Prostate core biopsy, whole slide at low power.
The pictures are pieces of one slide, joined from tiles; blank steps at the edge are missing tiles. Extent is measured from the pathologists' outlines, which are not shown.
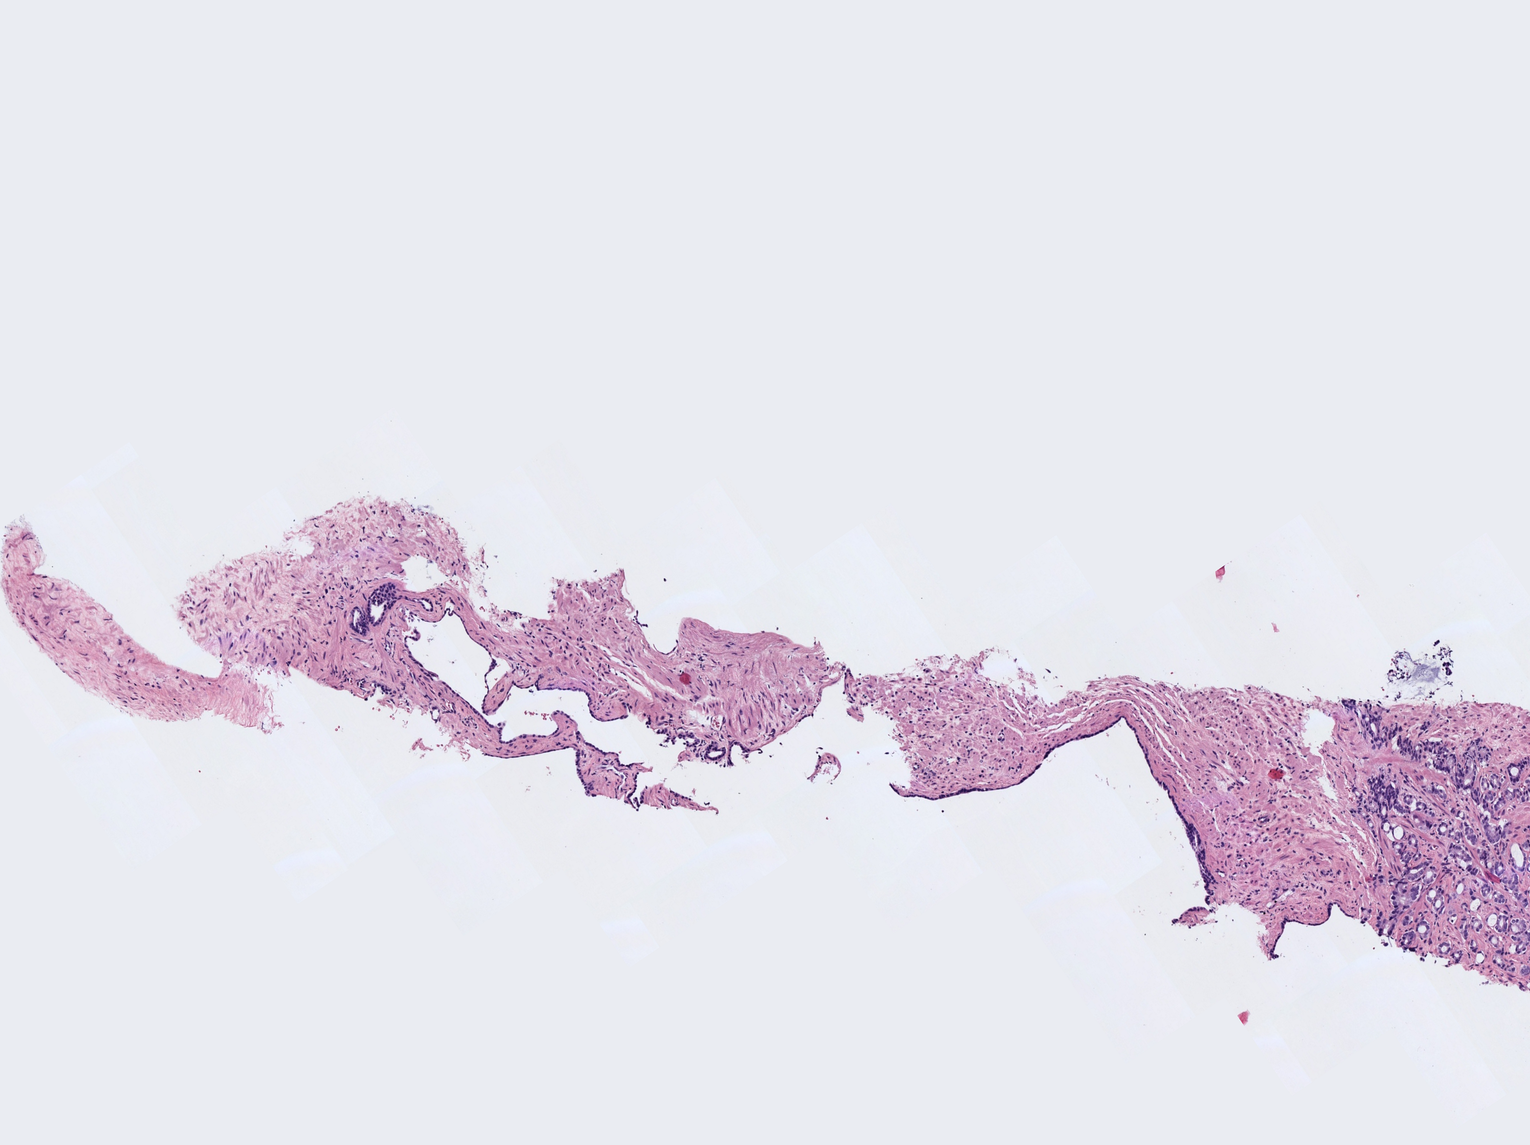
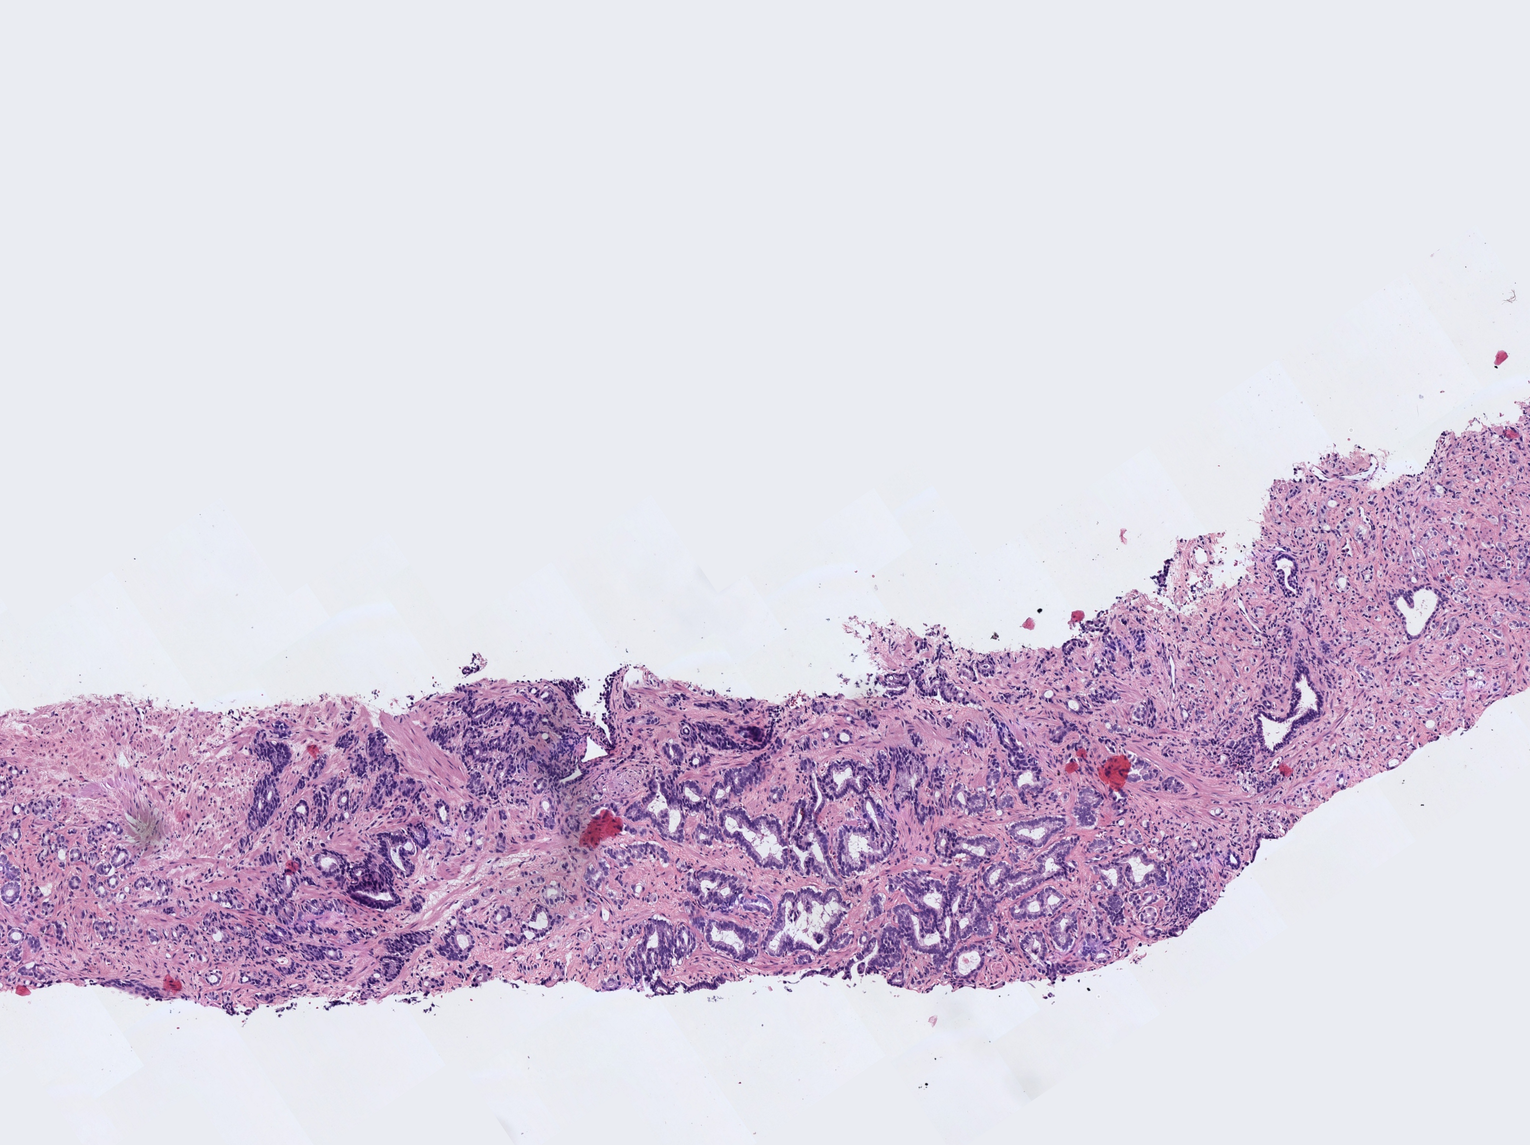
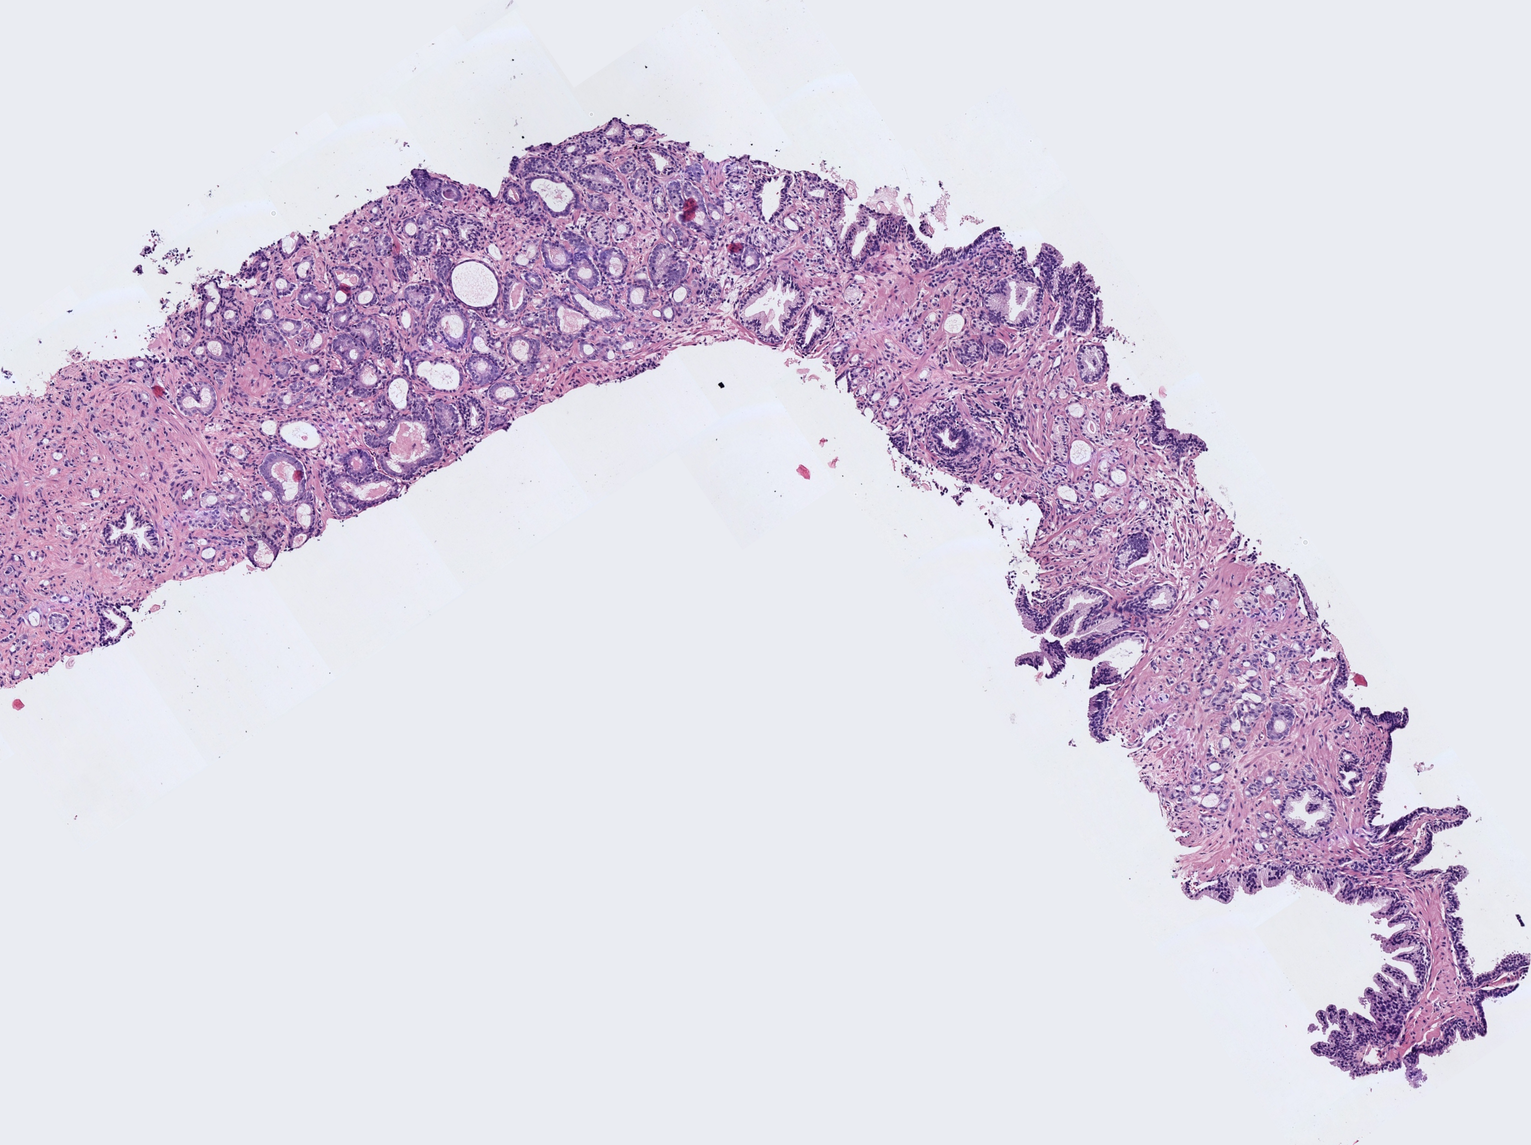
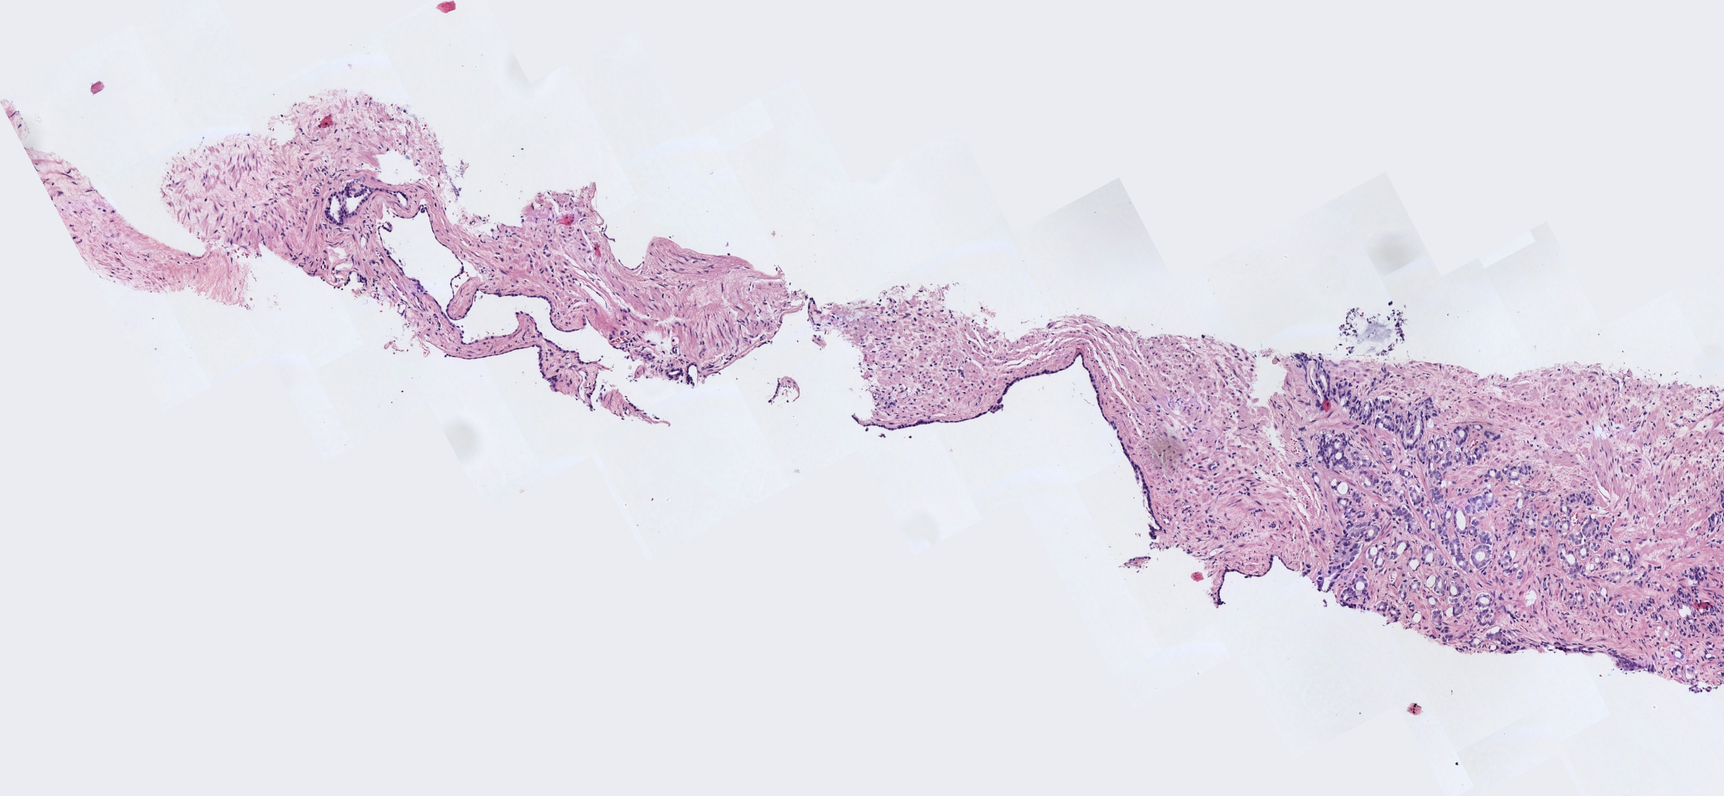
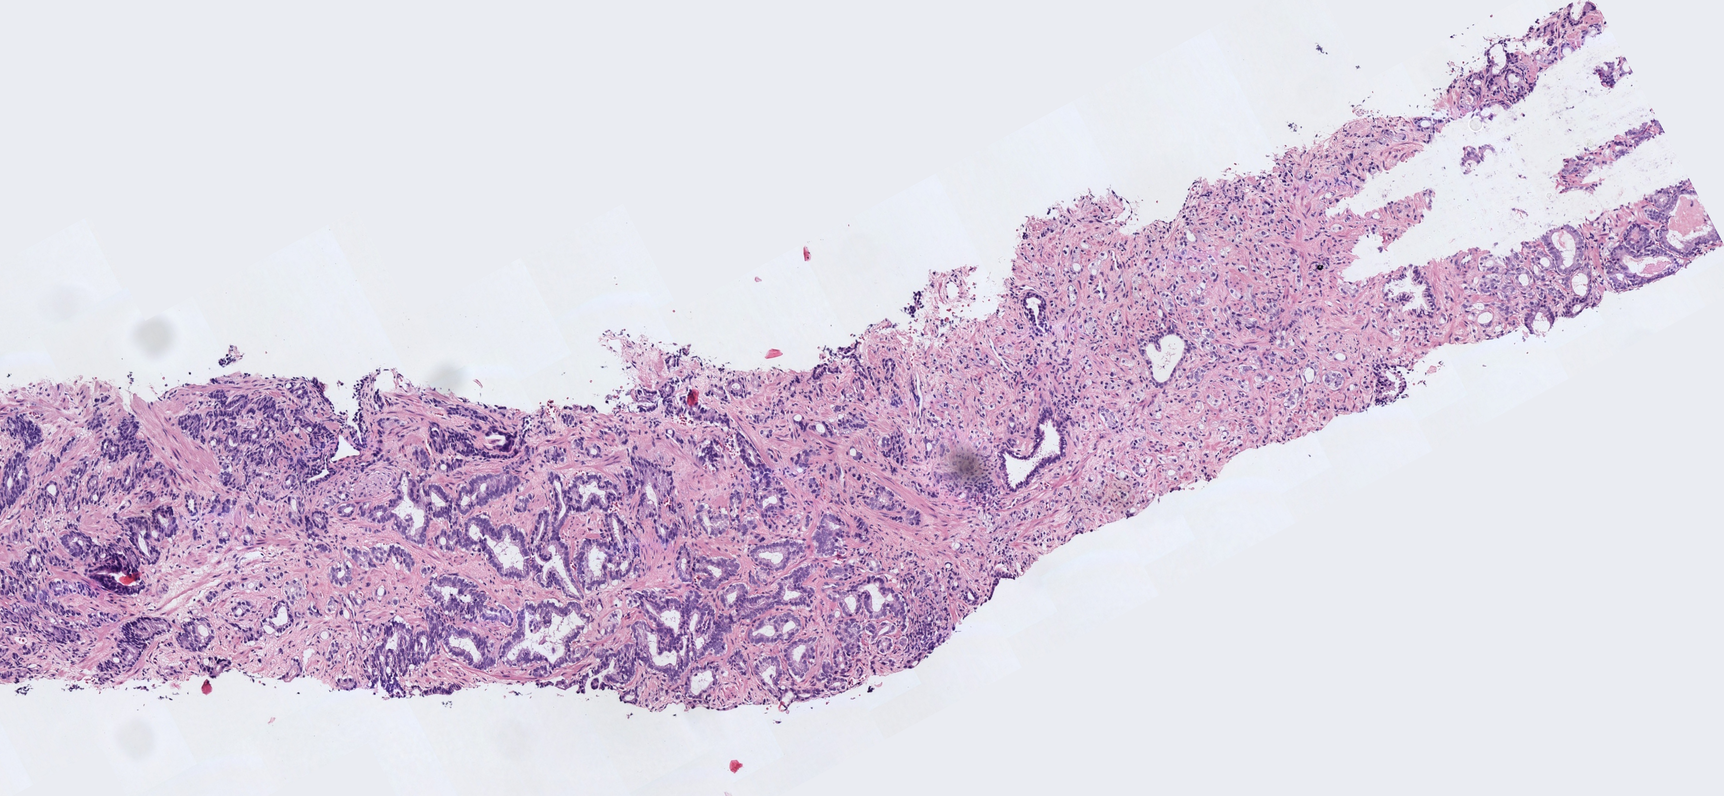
Prostatic adenocarcinoma. The tumor in these pieces is Gleason patterns 4 and 3 and involves about 5% of the tissue.
The biopsy was reported as Gleason score 4+5=9, grade group 5.
Cribriform pattern 4 is present.